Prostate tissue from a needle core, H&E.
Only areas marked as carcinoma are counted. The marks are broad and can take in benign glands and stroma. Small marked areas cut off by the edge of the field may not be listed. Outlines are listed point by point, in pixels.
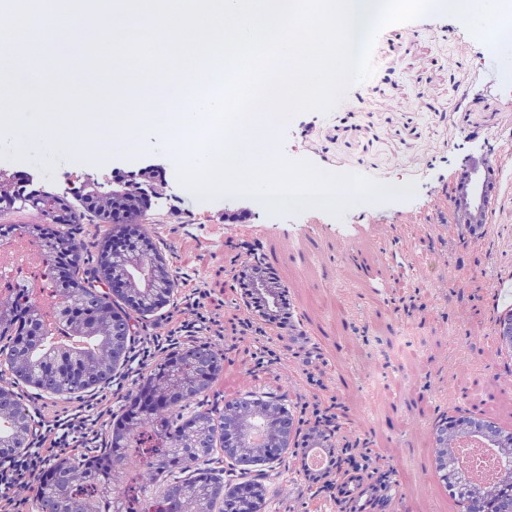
Adenocarcinoma of the prostate, Gleason pattern 3 in about 50% of the tissue.
Pattern 3:
(0, 207) (0, 511) (268, 511) (298, 479) (316, 484) (328, 511) (398, 508) (403, 480) (353, 430) (341, 433) (333, 406) (290, 420) (288, 399) (322, 391) (325, 364) (310, 313) (253, 246) (229, 271) (277, 390) (214, 397) (219, 344) (186, 336) (153, 353) (128, 349) (137, 328) (177, 302) (159, 245) (125, 229) (86, 239)
(442, 414) (428, 449) (436, 500) (450, 511) (511, 511) (511, 413) (499, 422) (465, 410)
(474, 157) (464, 163) (459, 173) (455, 216) (465, 240) (478, 257) (487, 291) (491, 291) (499, 229) (491, 195) (495, 170) (485, 158)